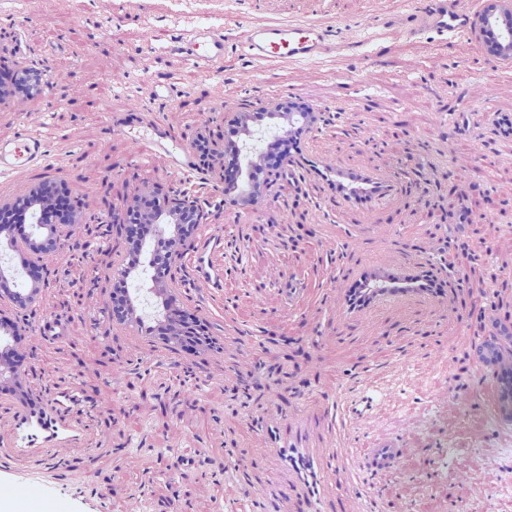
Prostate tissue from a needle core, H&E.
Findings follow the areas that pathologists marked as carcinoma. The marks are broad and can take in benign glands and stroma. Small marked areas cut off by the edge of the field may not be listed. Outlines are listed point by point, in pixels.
No carcinoma. Benign prostate.